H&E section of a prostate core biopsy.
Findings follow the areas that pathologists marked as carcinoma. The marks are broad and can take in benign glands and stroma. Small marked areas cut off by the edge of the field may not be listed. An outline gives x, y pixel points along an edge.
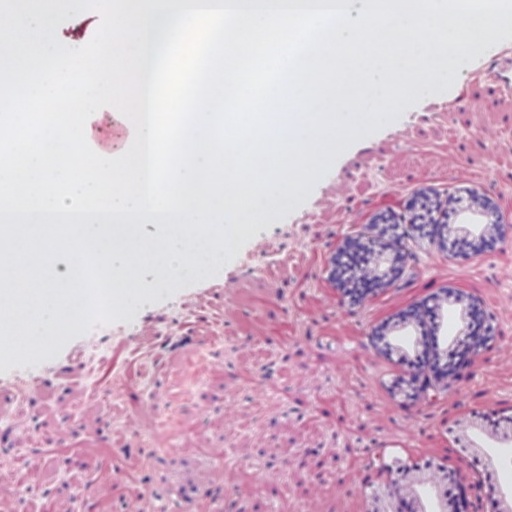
No carcinoma. Benign prostate.